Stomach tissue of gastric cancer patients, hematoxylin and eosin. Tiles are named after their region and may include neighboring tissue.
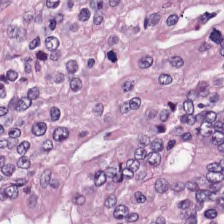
Tissue type: tumor epithelium.
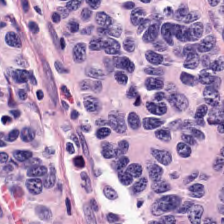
Tissue type: tumor epithelium.
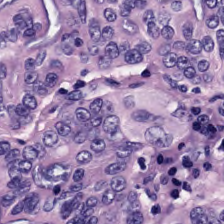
Tissue type: tumor epithelium.
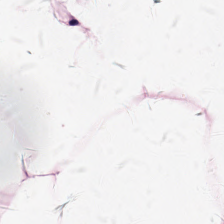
Tissue type: adipose tissue.
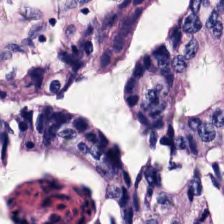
Tissue type: tumor epithelium.
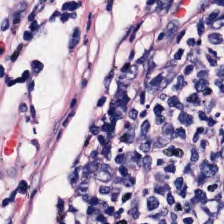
Tissue type: lymphocyte aggregate.
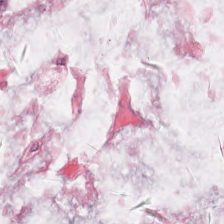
Tissue type: mucus.
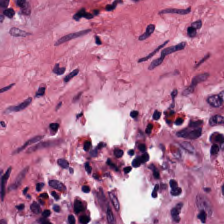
Tissue type: stroma.